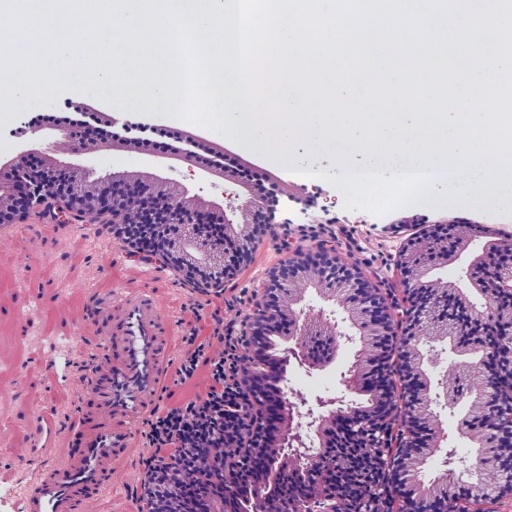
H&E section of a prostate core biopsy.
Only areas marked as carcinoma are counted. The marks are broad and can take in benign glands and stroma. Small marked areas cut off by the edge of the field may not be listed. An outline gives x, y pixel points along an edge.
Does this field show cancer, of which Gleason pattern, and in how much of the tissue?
No carcinoma. Benign prostate.